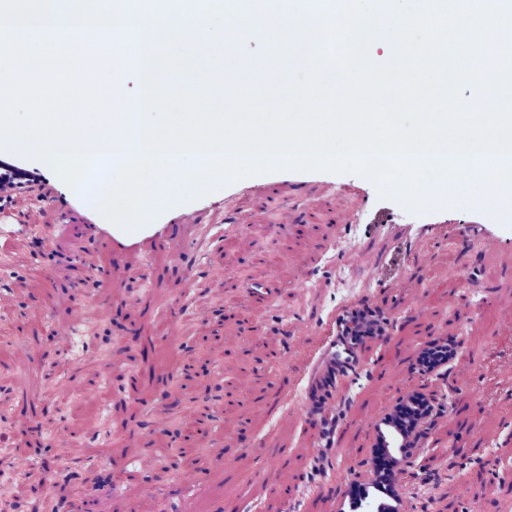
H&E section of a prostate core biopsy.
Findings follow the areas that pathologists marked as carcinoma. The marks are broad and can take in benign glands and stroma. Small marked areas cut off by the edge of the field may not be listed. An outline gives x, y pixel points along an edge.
Benign prostatic tissue; no carcinoma.